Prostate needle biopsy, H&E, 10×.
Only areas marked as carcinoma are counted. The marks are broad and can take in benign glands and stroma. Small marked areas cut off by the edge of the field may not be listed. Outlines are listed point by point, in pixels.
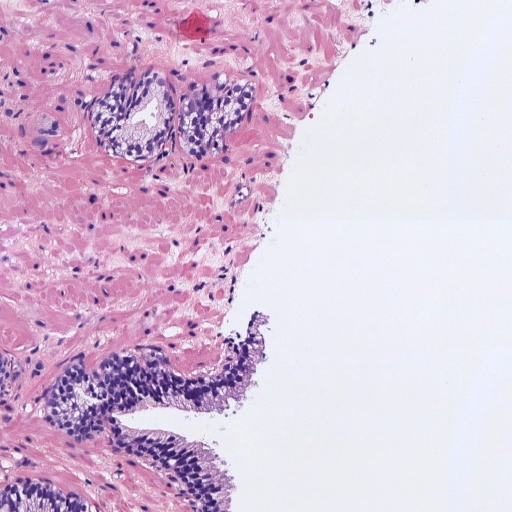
No carcinoma. Benign prostate.